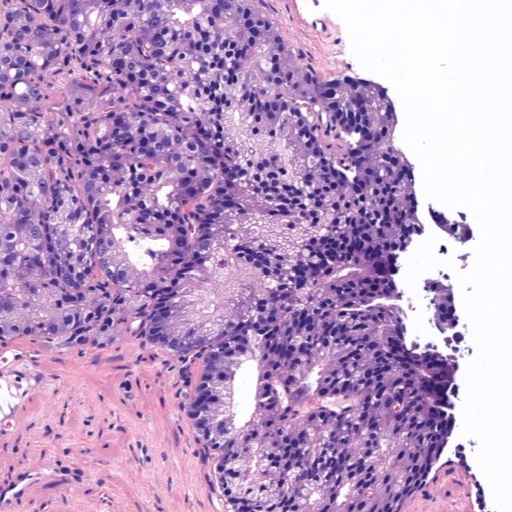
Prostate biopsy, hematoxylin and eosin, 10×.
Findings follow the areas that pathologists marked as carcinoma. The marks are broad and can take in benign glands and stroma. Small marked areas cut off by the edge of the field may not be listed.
Diagnosis: adenocarcinoma of the prostate
Gleason pattern 4: about 75% of the tissue
Cribriform pattern: absent.